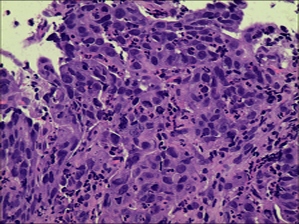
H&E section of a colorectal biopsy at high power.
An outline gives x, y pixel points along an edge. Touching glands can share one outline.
Impression: colorectal adenocarcinoma.
Tumor:
(0, 65) (0, 223) (298, 223) (298, 34) (239, 29) (244, 0) (53, 0) (60, 73) (41, 58) (24, 86)